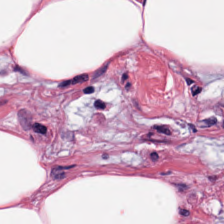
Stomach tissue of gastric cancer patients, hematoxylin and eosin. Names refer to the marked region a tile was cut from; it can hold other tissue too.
Tissue type: adipose tissue.
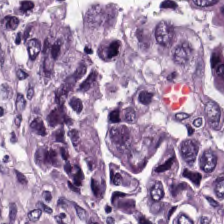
Tissue type: tumor epithelium.
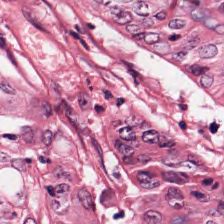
Tissue type: tumor epithelium.
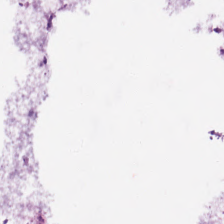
Tissue type: mucus.